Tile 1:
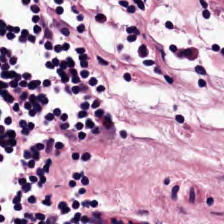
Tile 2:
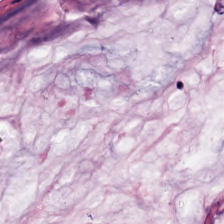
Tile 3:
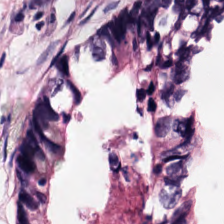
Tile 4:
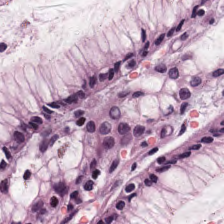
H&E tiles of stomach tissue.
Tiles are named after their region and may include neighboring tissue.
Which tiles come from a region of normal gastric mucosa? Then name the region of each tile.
Tile 4.
Tile 1: lymphocyte aggregate.
Tile 2: mucin.
Tile 3: tumor epithelium.
Tile 4: normal gastric mucosa.